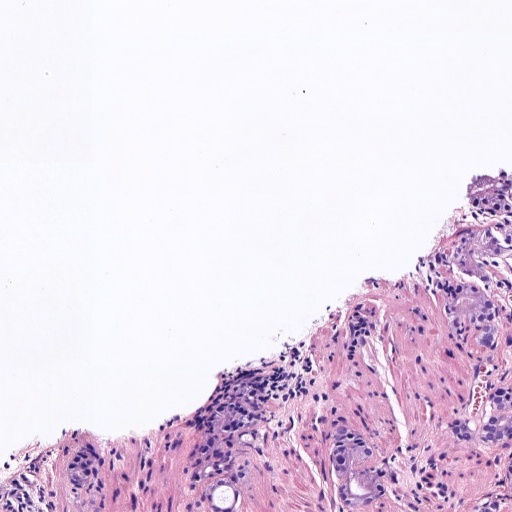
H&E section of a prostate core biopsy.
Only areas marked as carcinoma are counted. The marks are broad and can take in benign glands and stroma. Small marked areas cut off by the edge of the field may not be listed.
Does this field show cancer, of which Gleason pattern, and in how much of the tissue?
Yes: adenocarcinoma, Gleason pattern 4.
Pattern 4 in about 15% of the tissue.